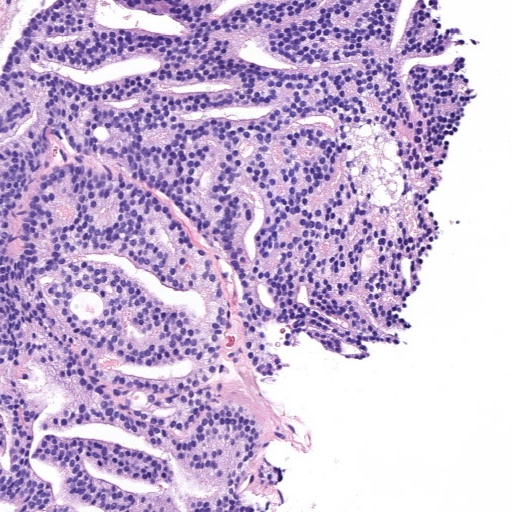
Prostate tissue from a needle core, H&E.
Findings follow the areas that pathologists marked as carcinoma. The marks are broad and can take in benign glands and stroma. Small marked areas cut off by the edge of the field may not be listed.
Adenocarcinoma, Gleason pattern 4 in nearly all of the tissue.
There is a cribriform component.